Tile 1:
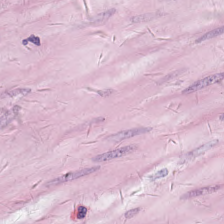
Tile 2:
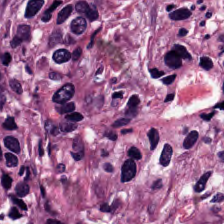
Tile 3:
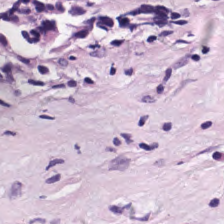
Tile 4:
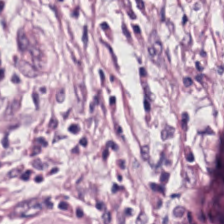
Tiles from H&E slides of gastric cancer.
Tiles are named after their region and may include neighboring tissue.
Tile 1: smooth muscle.
Tile 2: tumor epithelium.
Tile 3: stroma.
Tile 4: stroma.